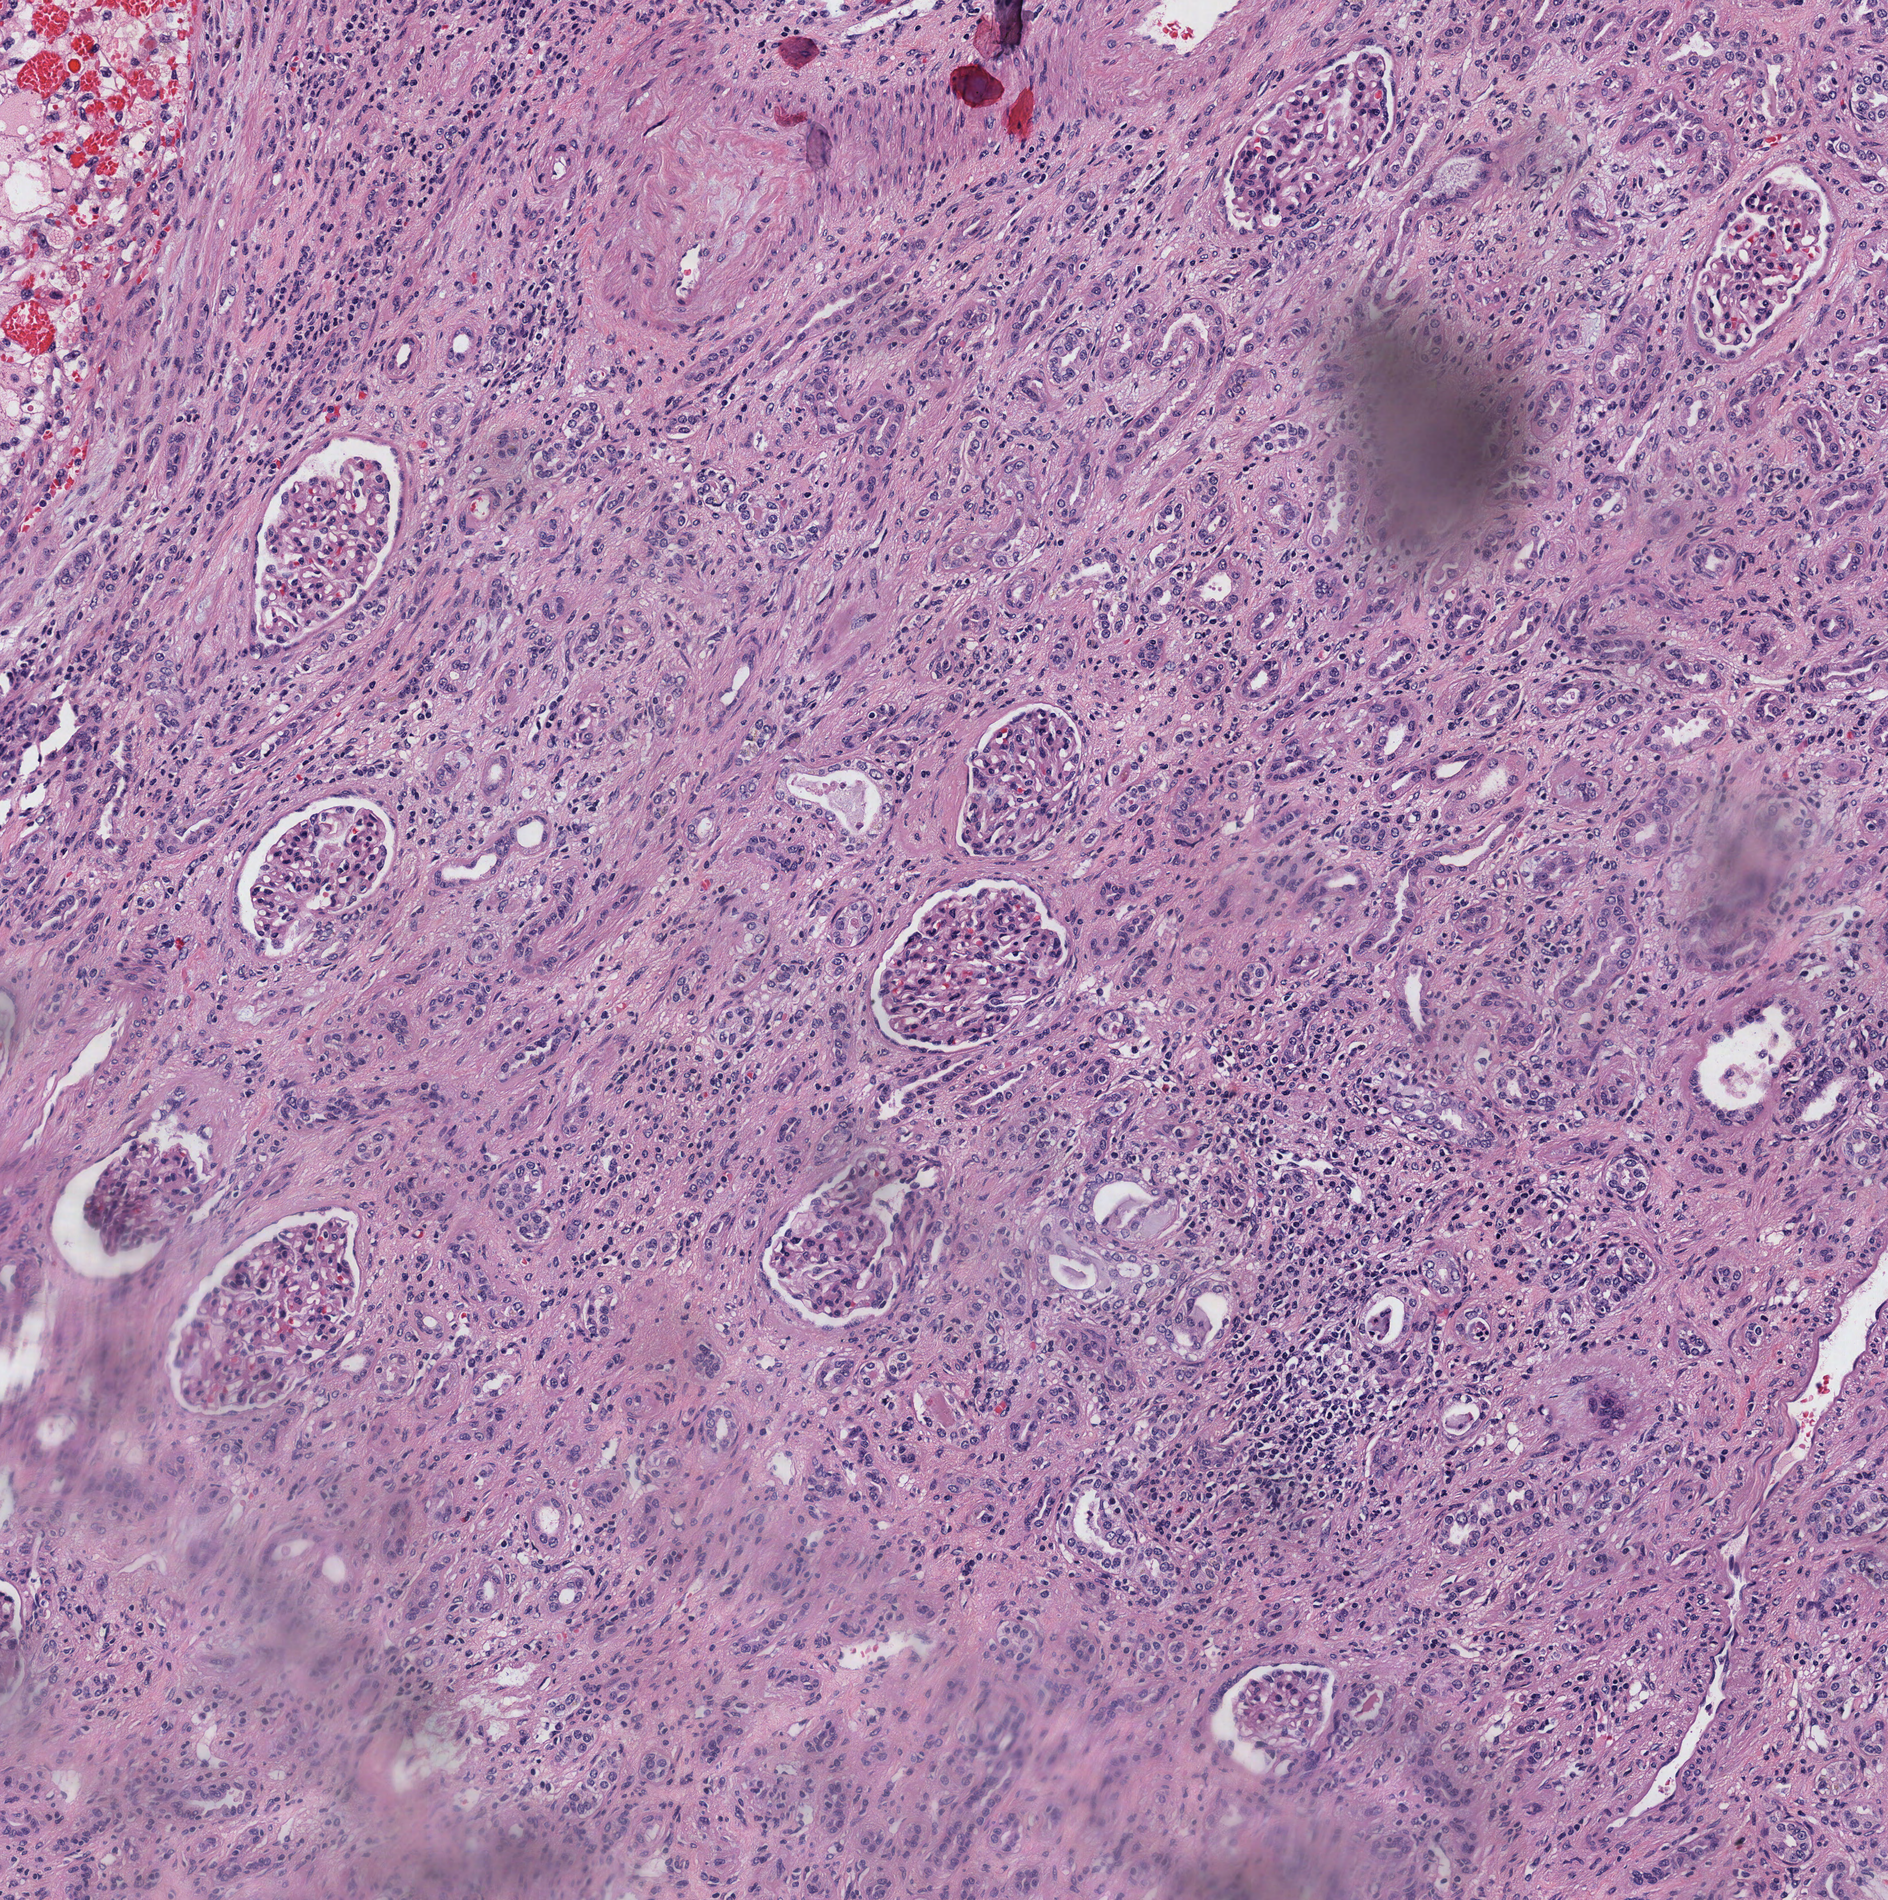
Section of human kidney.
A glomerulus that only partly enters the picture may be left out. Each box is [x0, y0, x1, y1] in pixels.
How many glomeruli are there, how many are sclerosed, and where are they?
10 glomeruli, none sclerosed.
Normal:
- [47, 1080, 247, 1283]
- [165, 1204, 363, 1421]
- [229, 791, 399, 964]
- [248, 431, 410, 653]
- [755, 1144, 948, 1331]
- [867, 875, 1079, 1057]
- [956, 693, 1085, 861]
- [1206, 1662, 1338, 1786]
- [1214, 37, 1400, 237]
- [1688, 160, 1841, 363]